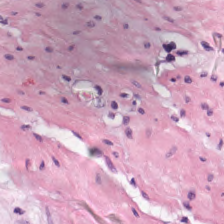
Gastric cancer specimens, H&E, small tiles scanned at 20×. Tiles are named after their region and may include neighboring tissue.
Muscle.
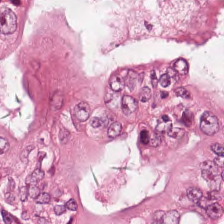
Tumor epithelium.
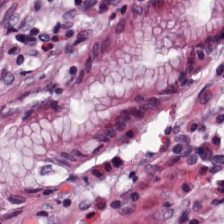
Normal mucosa.
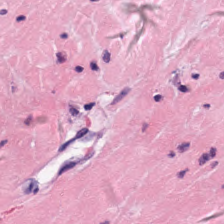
Muscle.